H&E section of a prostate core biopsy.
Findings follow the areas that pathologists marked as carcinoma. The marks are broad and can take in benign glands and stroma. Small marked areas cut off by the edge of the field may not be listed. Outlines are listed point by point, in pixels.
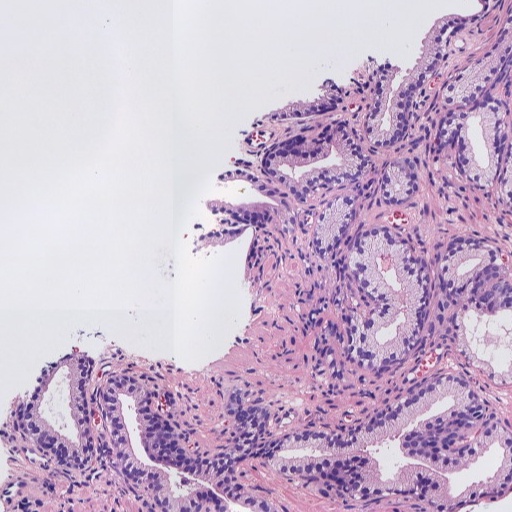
No carcinoma. Benign prostate.